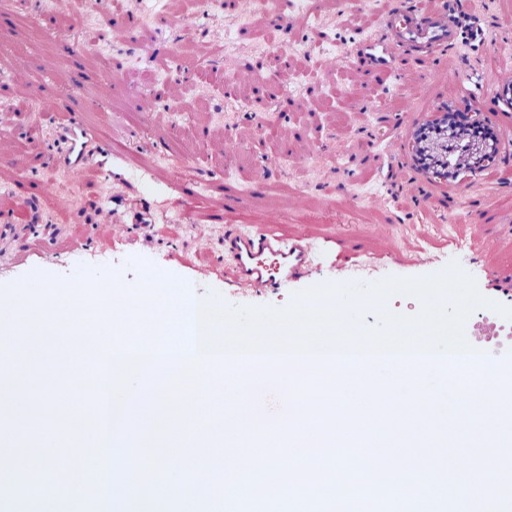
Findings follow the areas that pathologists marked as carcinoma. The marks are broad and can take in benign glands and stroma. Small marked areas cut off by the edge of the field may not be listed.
H&E section of a prostate core biopsy.
No carcinoma. Benign prostate.